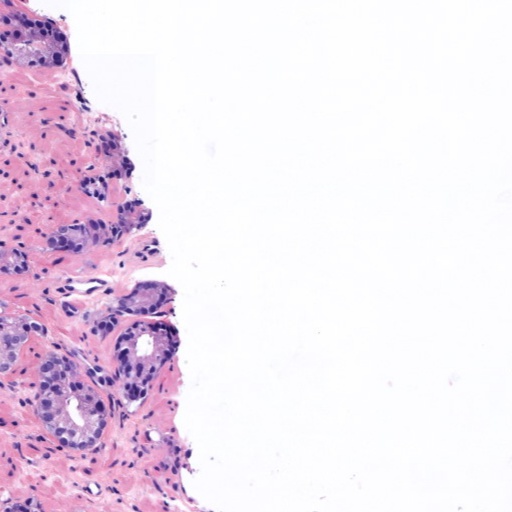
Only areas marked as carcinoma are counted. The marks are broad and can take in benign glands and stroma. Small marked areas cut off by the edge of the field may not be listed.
Prostate needle biopsy, H&E, 10×.
Adenocarcinoma of the prostate, Gleason pattern 4 in about 80% of the tissue.
No cribriform glands.